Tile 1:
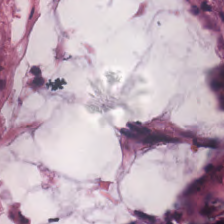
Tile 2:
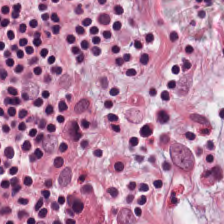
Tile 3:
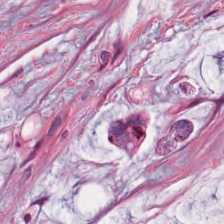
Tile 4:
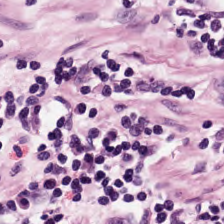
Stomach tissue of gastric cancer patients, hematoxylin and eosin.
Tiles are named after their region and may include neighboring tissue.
Tile 1: mucus.
Tile 2: lymphocyte aggregate.
Tile 3: mucus.
Tile 4: lymphocyte aggregate.